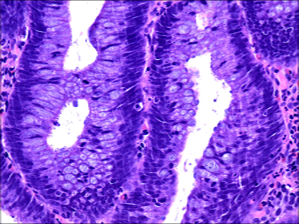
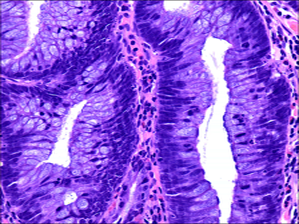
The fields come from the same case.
Colorectal mucosa, biopsy, H&E.
The findings are those of low-grade intraepithelial neoplasia.